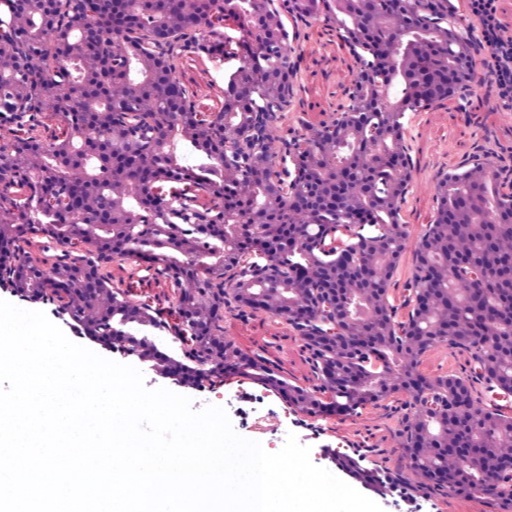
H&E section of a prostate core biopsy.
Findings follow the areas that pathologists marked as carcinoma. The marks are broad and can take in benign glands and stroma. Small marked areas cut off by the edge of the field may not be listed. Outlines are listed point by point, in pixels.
Prostatic adenocarcinoma, Gleason pattern 4 in about 30% of the tissue.
There is a cribriform component.
Pattern 4:
360,109 298,145 288,187 247,215 228,304 289,319 318,395 401,393 394,445 415,488 511,511 511,203 475,167 442,172 413,238 400,127; excluding 412,237 413,241 410,248 410,265 412,272 411,285 413,300 410,315 411,322 408,327 407,334 400,340 397,340 393,330 392,318 387,307 387,301 391,291 390,290 392,288 394,276 398,270 404,249